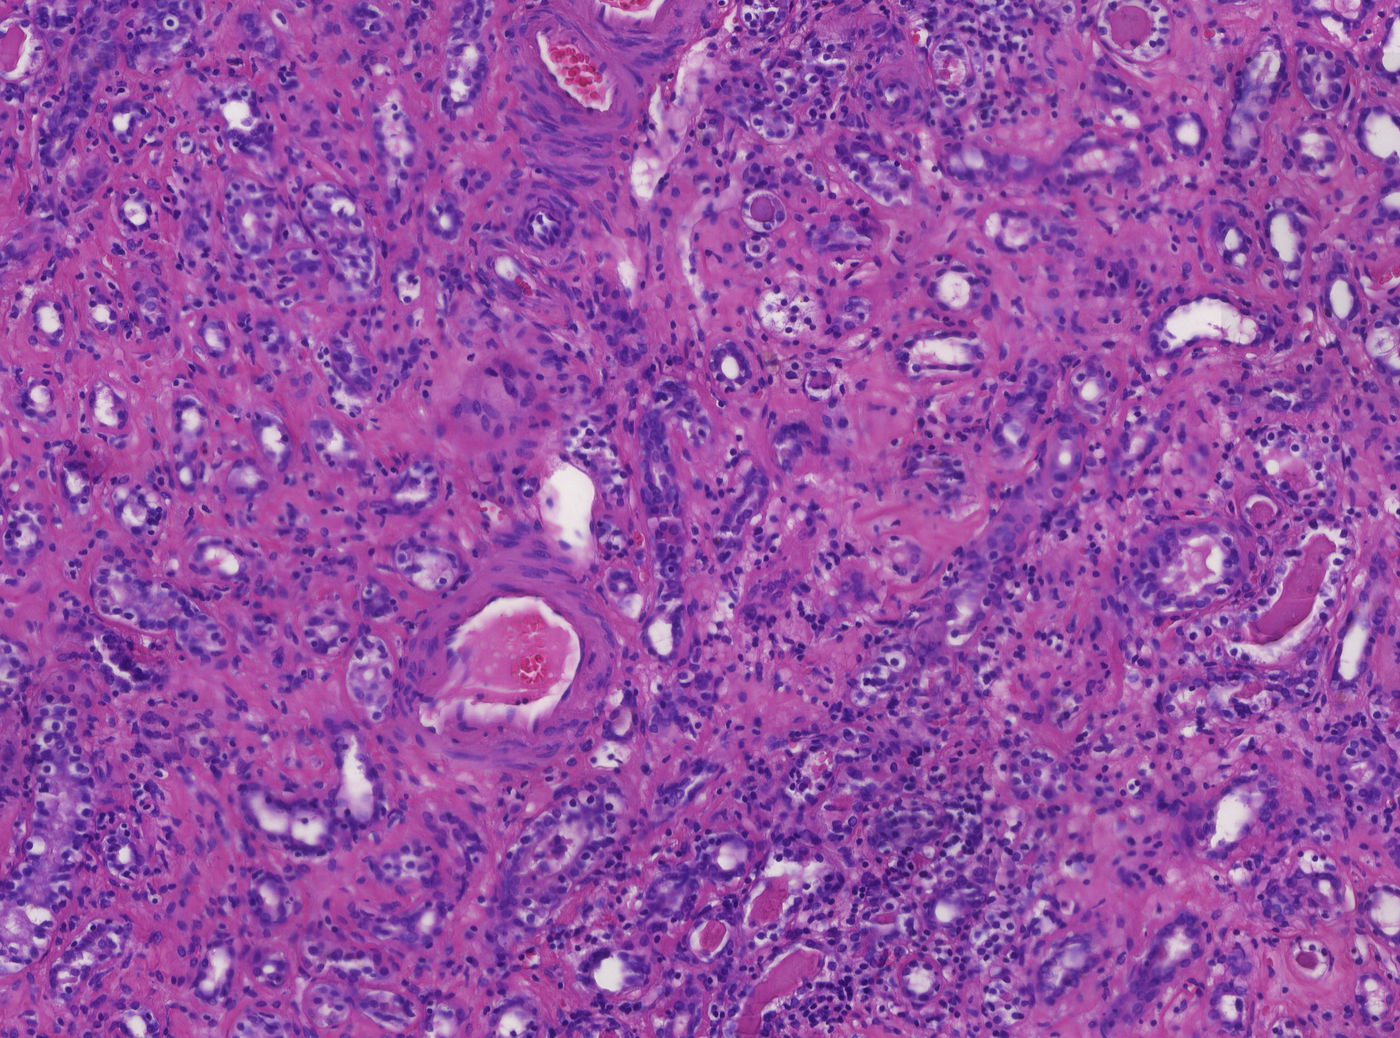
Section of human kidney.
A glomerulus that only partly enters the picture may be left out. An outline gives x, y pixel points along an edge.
No glomeruli in this field.